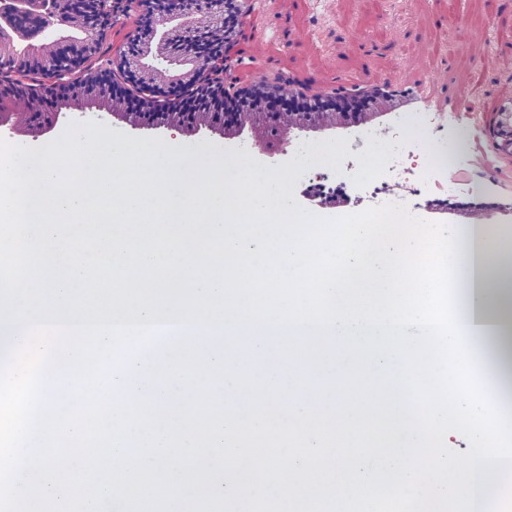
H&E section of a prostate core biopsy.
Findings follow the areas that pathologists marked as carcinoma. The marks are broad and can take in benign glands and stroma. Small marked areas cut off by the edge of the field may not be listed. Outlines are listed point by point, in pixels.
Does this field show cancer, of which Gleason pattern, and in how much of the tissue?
No carcinoma. Benign prostate.